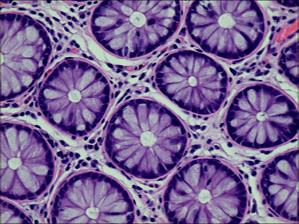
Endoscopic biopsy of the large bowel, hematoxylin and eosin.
The tissue shows benign colorectal glands without dysplasia.